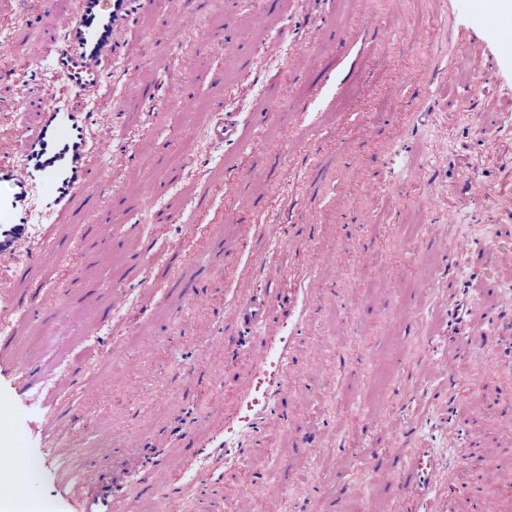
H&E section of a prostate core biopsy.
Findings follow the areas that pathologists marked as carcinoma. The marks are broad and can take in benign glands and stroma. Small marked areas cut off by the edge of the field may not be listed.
No carcinoma. Benign prostate.